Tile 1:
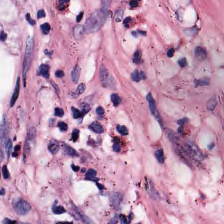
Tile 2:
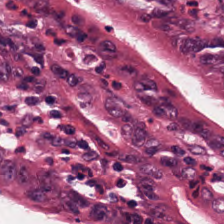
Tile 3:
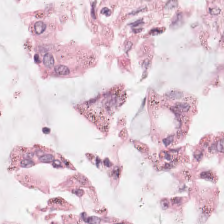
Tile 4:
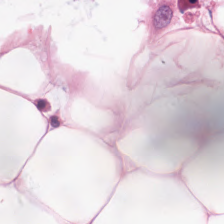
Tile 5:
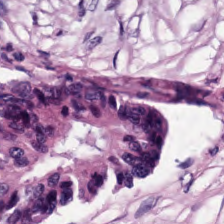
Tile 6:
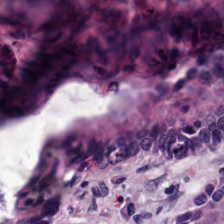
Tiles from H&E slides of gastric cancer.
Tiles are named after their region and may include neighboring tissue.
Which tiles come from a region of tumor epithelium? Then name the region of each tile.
Tiles 2, 5 and 6.
Tile 1: stroma.
Tile 2: tumor epithelium.
Tile 3: mucus.
Tile 4: adipose tissue.
Tile 5: tumor epithelium.
Tile 6: tumor epithelium.